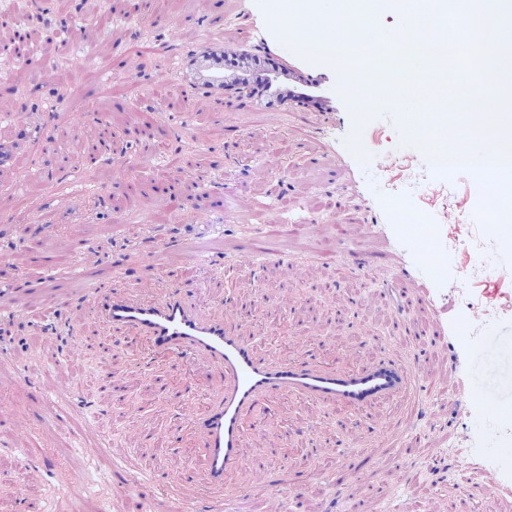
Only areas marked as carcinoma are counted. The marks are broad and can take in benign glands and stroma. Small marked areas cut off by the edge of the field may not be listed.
Prostate biopsy, hematoxylin and eosin, 10×.
Benign prostatic tissue; no carcinoma.